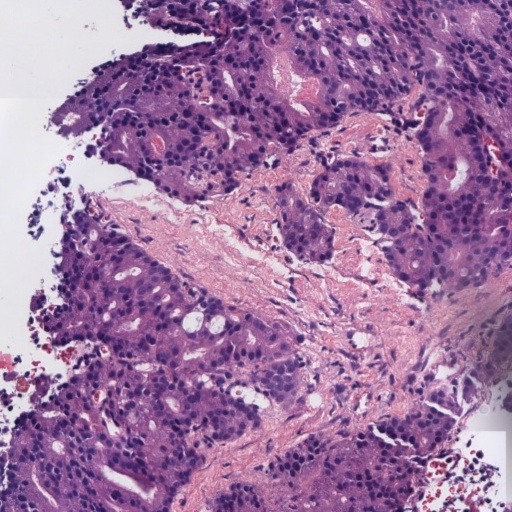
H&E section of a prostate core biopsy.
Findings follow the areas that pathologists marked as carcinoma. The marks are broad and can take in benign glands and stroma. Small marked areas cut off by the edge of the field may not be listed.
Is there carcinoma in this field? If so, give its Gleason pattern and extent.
Yes: adenocarcinoma, Gleason pattern 4.
Pattern 4 in about 65% of the tissue.
Cribriform glands are present.